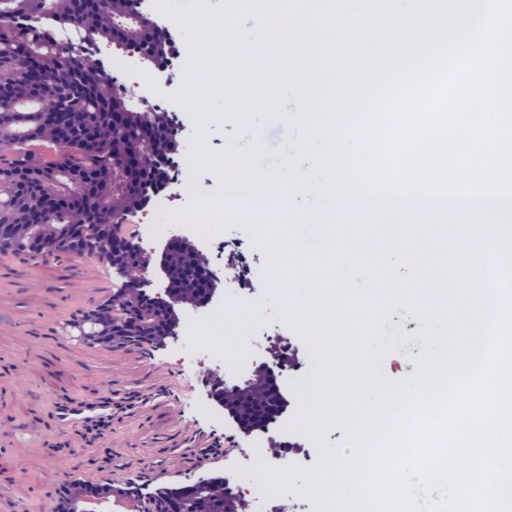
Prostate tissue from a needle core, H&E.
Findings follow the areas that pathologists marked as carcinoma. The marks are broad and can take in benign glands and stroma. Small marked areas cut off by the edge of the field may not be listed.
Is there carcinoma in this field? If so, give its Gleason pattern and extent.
Yes: adenocarcinoma of the prostate, Gleason pattern 4.
Pattern 4 in about 50% of the tissue.
There is a cribriform component.